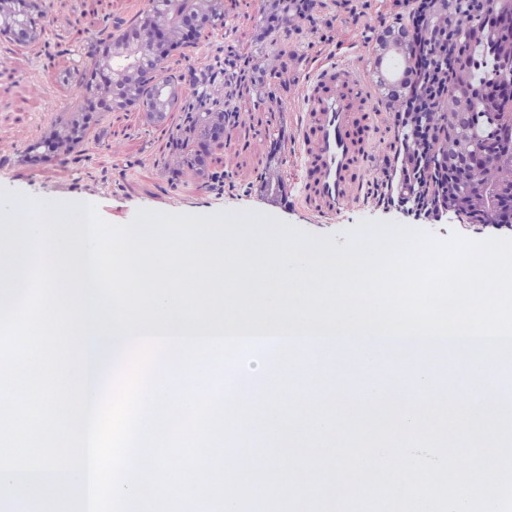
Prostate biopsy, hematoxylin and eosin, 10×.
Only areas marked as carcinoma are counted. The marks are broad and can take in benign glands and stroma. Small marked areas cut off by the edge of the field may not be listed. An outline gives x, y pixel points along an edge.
Diagnosis: prostatic adenocarcinoma
Gleason pattern 4: about 50% of the tissue
Cribriform pattern: absent.
Pattern 4:
0,0 0,46 21,53 46,87 5,155 6,175 50,166 100,134 210,36 241,28 277,49 345,8 405,68 399,137 421,202 453,221 511,222 511,0 142,0 117,22 85,0